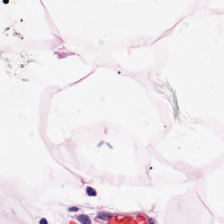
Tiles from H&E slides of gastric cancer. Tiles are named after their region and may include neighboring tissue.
Region of adipose tissue.
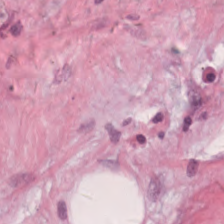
Region of stroma.